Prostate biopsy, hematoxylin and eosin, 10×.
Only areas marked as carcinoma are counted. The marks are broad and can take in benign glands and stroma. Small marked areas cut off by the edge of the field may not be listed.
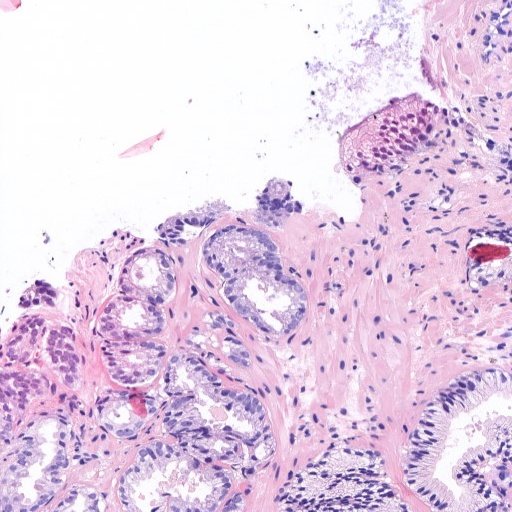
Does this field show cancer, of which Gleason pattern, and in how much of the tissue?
Yes: prostatic adenocarcinoma, Gleason pattern 3.
Pattern 3 in about 40% of the tissue.